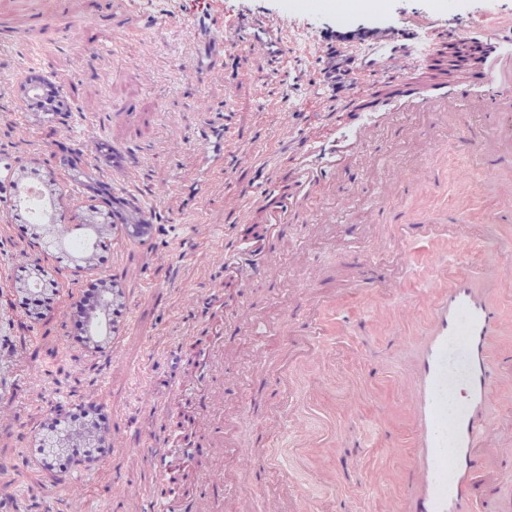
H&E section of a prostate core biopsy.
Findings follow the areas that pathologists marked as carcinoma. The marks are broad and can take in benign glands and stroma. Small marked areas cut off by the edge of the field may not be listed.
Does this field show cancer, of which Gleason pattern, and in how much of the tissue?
Yes: adenocarcinoma of the prostate, Gleason patterns 3 and 4.
Pattern 3 in about 5% and pattern 4 in about 5% of the tissue.